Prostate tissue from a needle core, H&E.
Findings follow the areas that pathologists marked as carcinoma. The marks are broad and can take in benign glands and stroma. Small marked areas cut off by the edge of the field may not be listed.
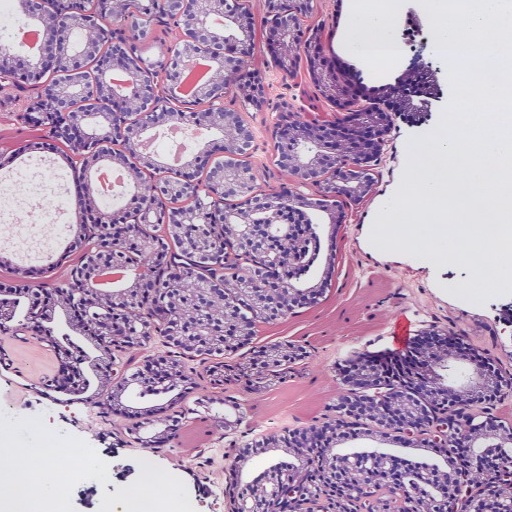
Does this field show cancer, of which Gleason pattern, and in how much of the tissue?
Yes: adenocarcinoma, Gleason pattern 3.
Pattern 3 in nearly all of the tissue.